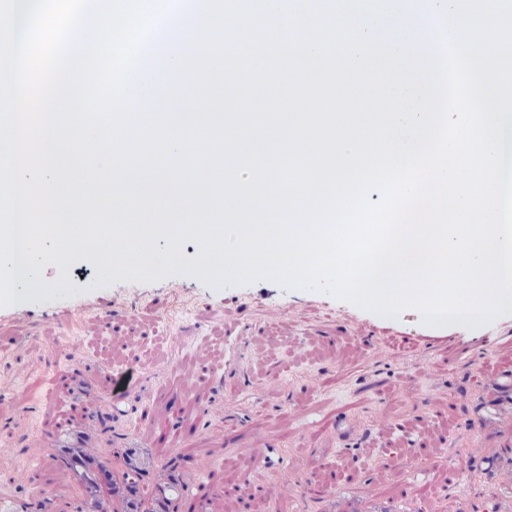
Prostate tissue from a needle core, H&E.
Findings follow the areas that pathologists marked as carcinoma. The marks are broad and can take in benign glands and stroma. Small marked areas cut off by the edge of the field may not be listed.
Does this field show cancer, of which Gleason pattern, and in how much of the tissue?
Yes: prostatic adenocarcinoma, Gleason pattern 4.
Pattern 4 in about 25% of the tissue.
Cribriform pattern: absent.